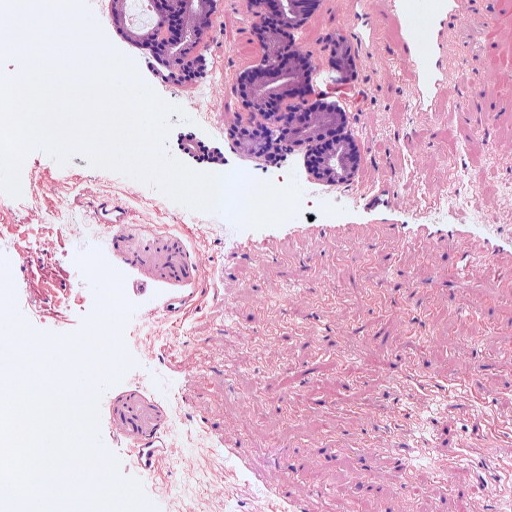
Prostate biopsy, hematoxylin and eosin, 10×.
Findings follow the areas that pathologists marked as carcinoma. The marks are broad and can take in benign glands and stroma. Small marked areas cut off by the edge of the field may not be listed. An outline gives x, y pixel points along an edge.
Adenocarcinoma of the prostate, Gleason pattern 3 in about 10% of the tissue.
Pattern 3:
(109, 12) (126, 46) (138, 52) (150, 50) (160, 70) (173, 74) (183, 69) (205, 40) (220, 0) (144, 0) (149, 26) (138, 25) (138, 16) (129, 11) (129, 0) (110, 0)
(243, 0) (256, 50) (234, 74) (237, 104) (228, 119) (228, 151) (256, 167) (280, 154) (303, 154) (311, 161) (309, 175) (327, 183) (338, 180) (349, 170) (350, 156) (344, 139) (347, 127) (339, 112) (327, 102) (308, 105) (295, 115) (289, 110) (297, 98) (330, 90) (347, 79) (349, 61) (340, 39) (332, 32) (318, 32) (284, 55) (288, 30) (281, 28) (298, 22) (316, 0)